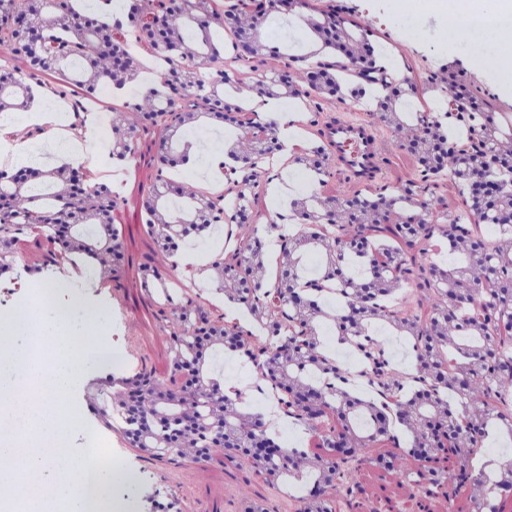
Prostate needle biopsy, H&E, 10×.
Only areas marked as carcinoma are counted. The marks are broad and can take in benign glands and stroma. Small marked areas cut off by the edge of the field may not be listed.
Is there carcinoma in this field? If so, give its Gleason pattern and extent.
Yes: prostatic adenocarcinoma, Gleason pattern 4.
Pattern 4 in nearly all of the tissue.